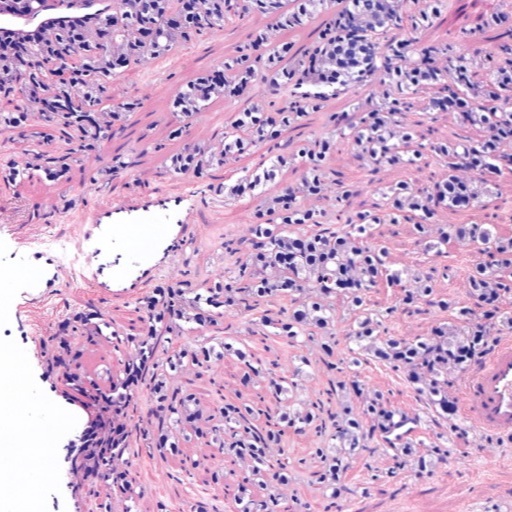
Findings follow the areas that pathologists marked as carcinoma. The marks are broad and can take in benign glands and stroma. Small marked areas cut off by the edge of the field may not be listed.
Prostate biopsy, hematoxylin and eosin, 10×.
Diagnosis: prostatic adenocarcinoma
Gleason pattern 5: under 5% of the tissue